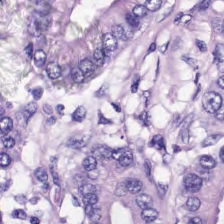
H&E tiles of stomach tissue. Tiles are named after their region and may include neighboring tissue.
Tissue type: tumor epithelium.
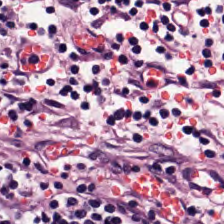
Tissue type: lymphocyte aggregate.
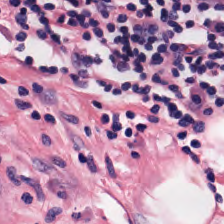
Tissue type: lymphocyte aggregate.
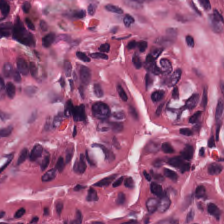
Tissue type: tumor epithelium.